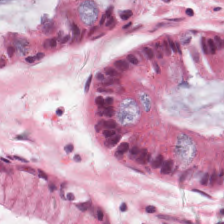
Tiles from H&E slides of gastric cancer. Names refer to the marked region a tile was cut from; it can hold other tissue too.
Normal mucosa.
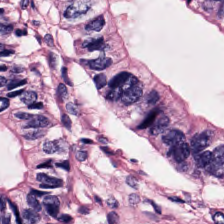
Tumor epithelium.